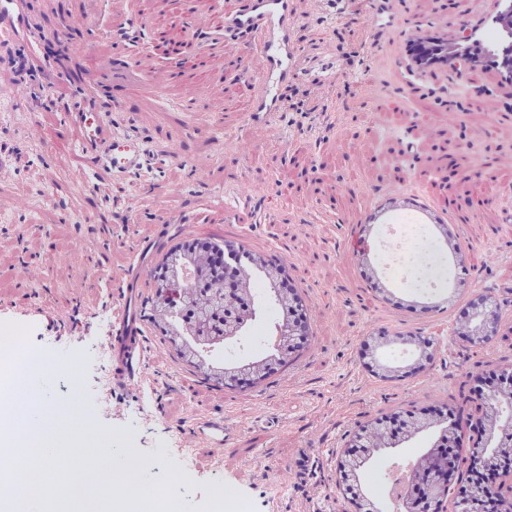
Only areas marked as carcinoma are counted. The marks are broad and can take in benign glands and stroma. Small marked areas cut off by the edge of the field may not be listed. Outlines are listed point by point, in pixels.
Prostate tissue from a needle core, H&E.
Adenocarcinoma of the prostate, Gleason pattern 4 in about 15% and pattern 3 in about 5% of the tissue.
Pattern 4:
(194, 235) (162, 256) (140, 302) (143, 324) (215, 391) (241, 392) (277, 377) (309, 339) (311, 322) (297, 283) (257, 244)
(511, 359) (483, 372) (458, 405) (396, 404) (346, 435) (334, 467) (352, 511) (511, 511) (497, 489) (511, 471)
Pattern 3:
(400, 195) (373, 206) (360, 220) (352, 259) (371, 299) (392, 311) (428, 320) (416, 331) (372, 329) (360, 339) (358, 360) (368, 375) (380, 381) (407, 384) (437, 367) (437, 339) (426, 333) (432, 321) (448, 316) (456, 340) (464, 347) (488, 347) (501, 336) (502, 305) (509, 300) (497, 302) (492, 294) (481, 293) (453, 318) (448, 312) (459, 303) (469, 283) (462, 244) (439, 211)